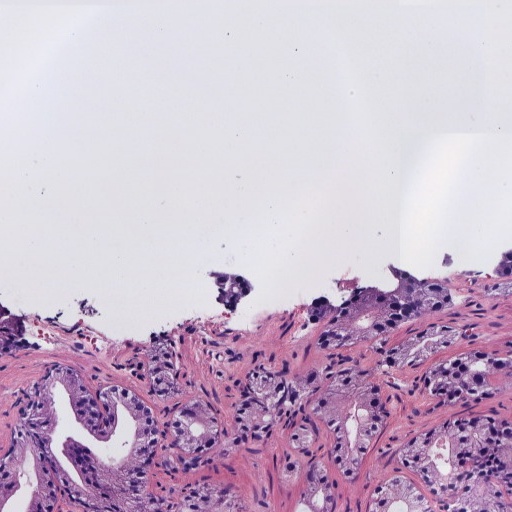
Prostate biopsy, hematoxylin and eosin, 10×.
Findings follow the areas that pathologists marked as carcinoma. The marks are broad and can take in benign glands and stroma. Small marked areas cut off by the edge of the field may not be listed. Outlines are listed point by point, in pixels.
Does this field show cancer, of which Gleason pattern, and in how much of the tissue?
Yes: prostatic adenocarcinoma, Gleason pattern 4.
Pattern 4 in about 75% of the tissue.
Pattern 4:
130,398 111,383 89,383 65,360 28,375 0,454 0,511 20,501 21,511 120,511 119,492 155,468 155,440
10,307 0,307 0,374 20,362 28,347 27,324 22,313
511,345 472,316 420,333 423,297 386,289 324,320 323,337 343,354 323,358 308,380 252,358 235,378 204,384 162,328 139,344 133,385 165,429 163,475 173,483 128,511 243,511 229,480 192,479 218,458 258,460 274,441 291,449 273,484 281,500 297,497 294,511 511,511